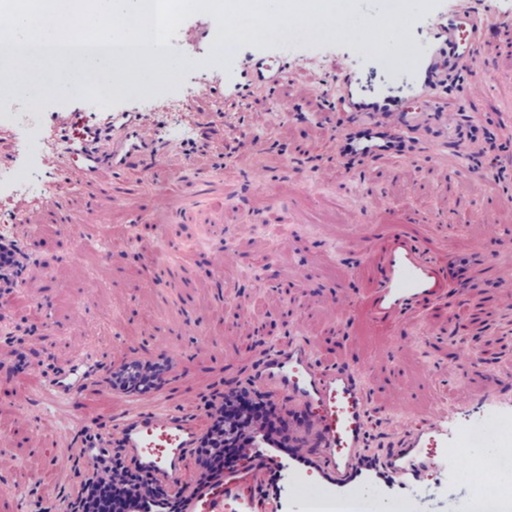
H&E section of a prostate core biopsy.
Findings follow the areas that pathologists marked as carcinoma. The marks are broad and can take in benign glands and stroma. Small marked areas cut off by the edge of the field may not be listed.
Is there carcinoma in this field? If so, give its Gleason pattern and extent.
No carcinoma. Benign prostate.